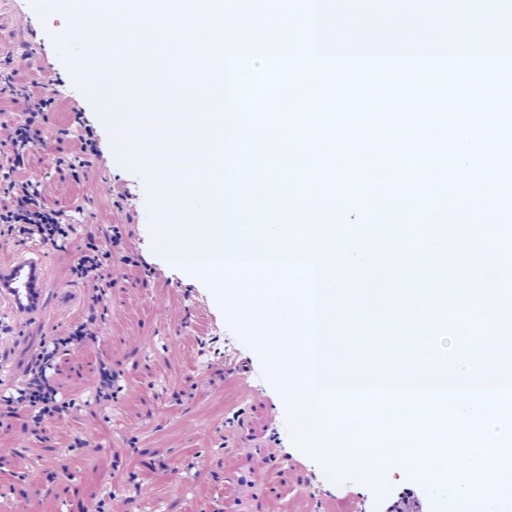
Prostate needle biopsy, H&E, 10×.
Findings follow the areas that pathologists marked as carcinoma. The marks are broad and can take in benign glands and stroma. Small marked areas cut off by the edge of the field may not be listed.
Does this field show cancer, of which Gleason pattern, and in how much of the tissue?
Benign prostatic tissue; no carcinoma.